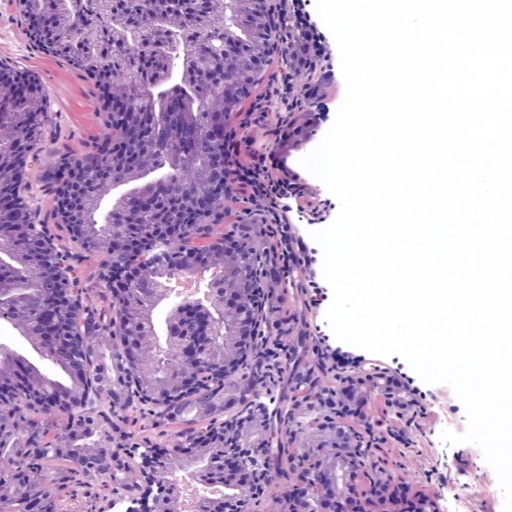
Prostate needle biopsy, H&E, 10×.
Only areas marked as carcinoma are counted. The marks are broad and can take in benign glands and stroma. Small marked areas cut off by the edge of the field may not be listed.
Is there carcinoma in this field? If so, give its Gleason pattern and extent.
Yes: adenocarcinoma, Gleason pattern 4.
Pattern 4 in about 30% of the tissue.